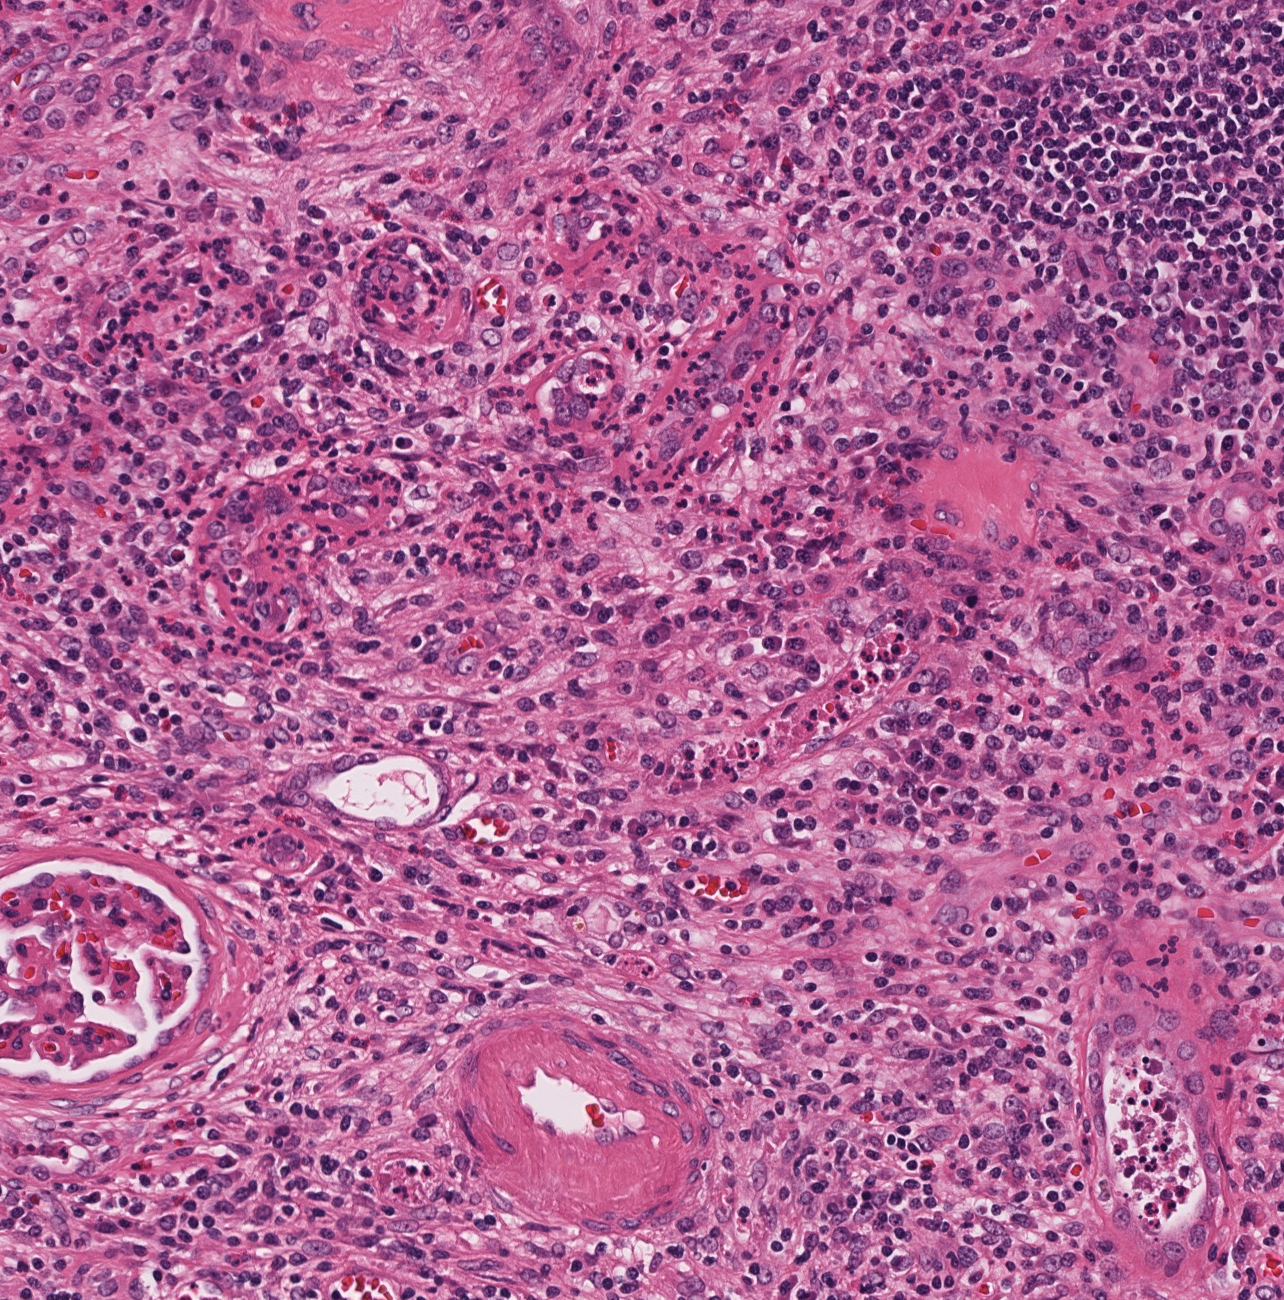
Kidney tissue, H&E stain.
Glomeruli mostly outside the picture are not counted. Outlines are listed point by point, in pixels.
One normal glomerulus.
Normal:
- 235,919 124,842 1,866 0,1097 134,1114 235,1023 (cut by the edge)